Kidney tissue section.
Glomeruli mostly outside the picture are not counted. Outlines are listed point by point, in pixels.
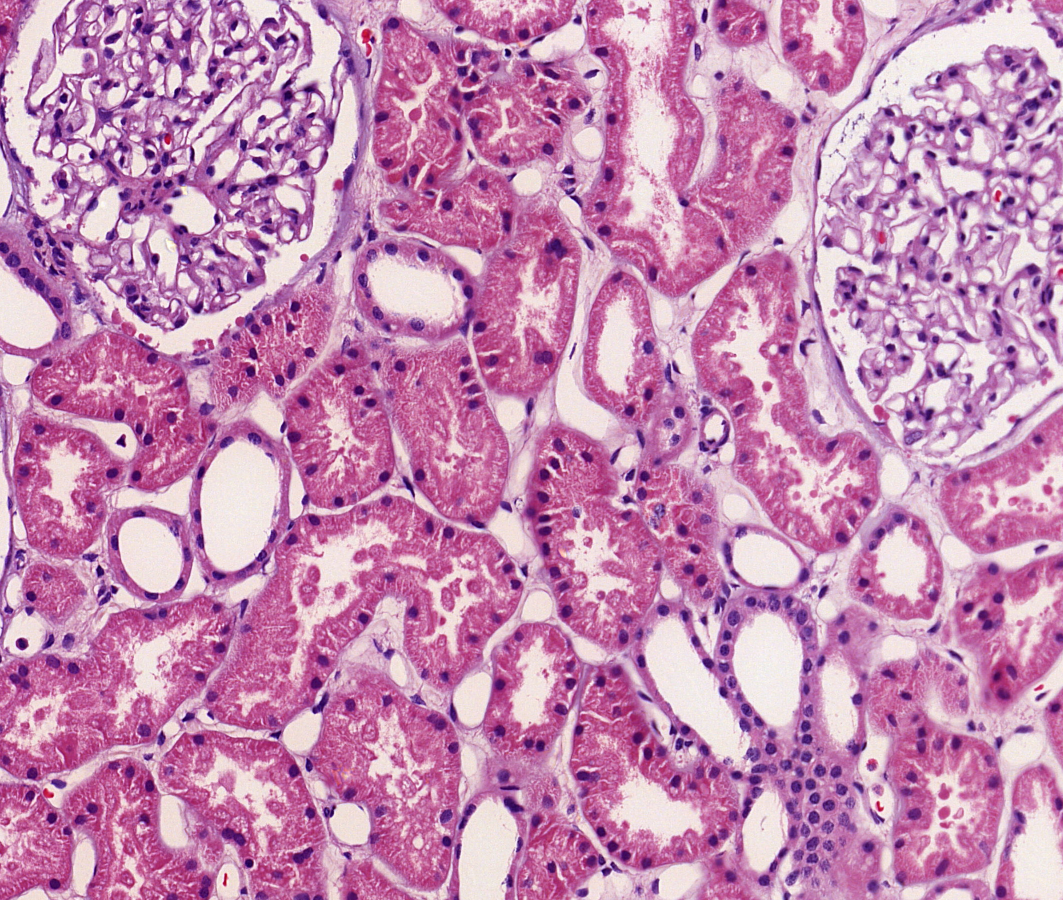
2 glomeruli, none sclerosed.
Normal:
- 23,0 0,31 0,176 24,240 99,317 199,345 296,296 356,204 366,105 324,0 (cut by the edge)
- 1058,0 969,0 902,30 832,96 791,178 812,364 862,446 944,489 1062,396 (cut by the edge)